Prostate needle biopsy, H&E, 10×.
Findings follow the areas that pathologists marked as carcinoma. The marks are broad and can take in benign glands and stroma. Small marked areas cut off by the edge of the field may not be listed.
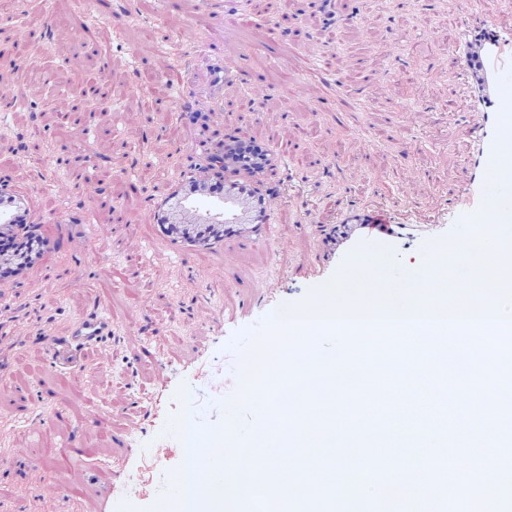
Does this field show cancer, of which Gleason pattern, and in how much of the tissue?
Benign prostatic tissue; no carcinoma.